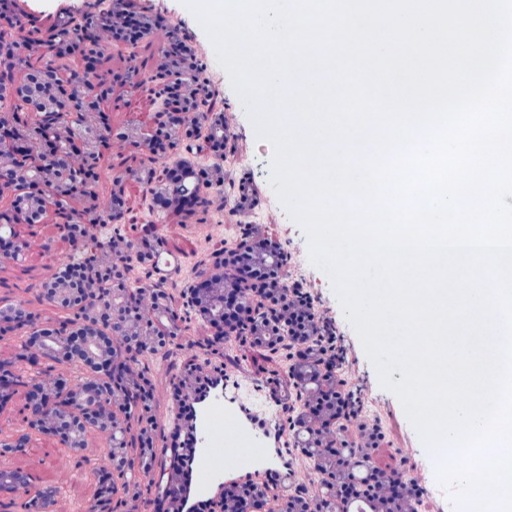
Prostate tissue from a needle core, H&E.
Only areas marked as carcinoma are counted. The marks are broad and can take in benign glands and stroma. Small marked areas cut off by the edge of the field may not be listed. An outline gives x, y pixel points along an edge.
Prostatic adenocarcinoma, Gleason pattern 4 in about 75% of the tissue.
No cribriform glands.
Pattern 4:
(0, 49) (0, 511) (364, 511) (267, 353) (170, 35) (113, 91)